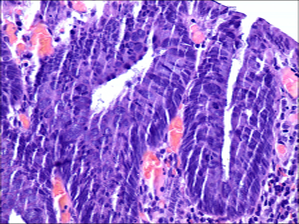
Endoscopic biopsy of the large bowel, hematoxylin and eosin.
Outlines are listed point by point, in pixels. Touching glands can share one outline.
Diagnosis: high-grade dysplasia (intraepithelial neoplasia).
Glands:
(0, 33) (0, 223) (12, 210) (56, 223) (53, 176) (73, 223) (139, 223) (140, 157) (162, 143) (180, 102) (192, 204) (235, 219) (264, 184) (276, 71) (298, 44) (262, 18) (244, 42) (244, 14) (214, 0) (142, 0) (135, 18) (136, 0) (109, 0) (40, 59) (32, 84)